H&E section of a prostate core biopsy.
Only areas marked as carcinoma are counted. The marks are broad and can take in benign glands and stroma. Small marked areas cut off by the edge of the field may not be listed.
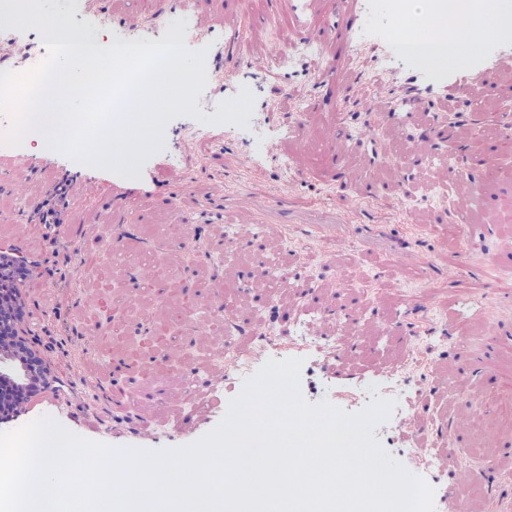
No carcinoma. Benign prostate.